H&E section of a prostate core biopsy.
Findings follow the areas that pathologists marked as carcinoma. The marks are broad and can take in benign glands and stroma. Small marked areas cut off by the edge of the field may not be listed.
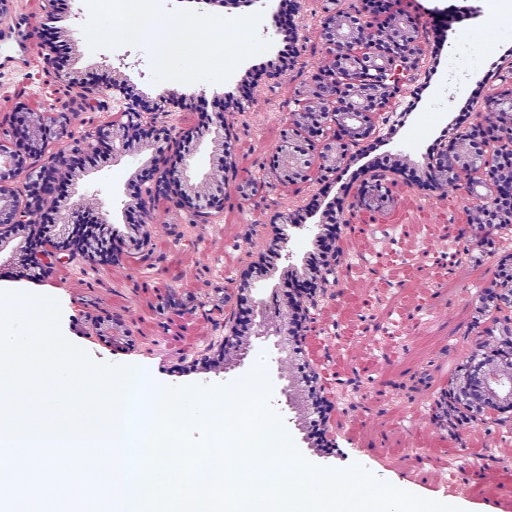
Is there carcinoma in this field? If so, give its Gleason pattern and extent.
Yes: adenocarcinoma, Gleason pattern 4.
Pattern 4 in about 5% of the tissue.